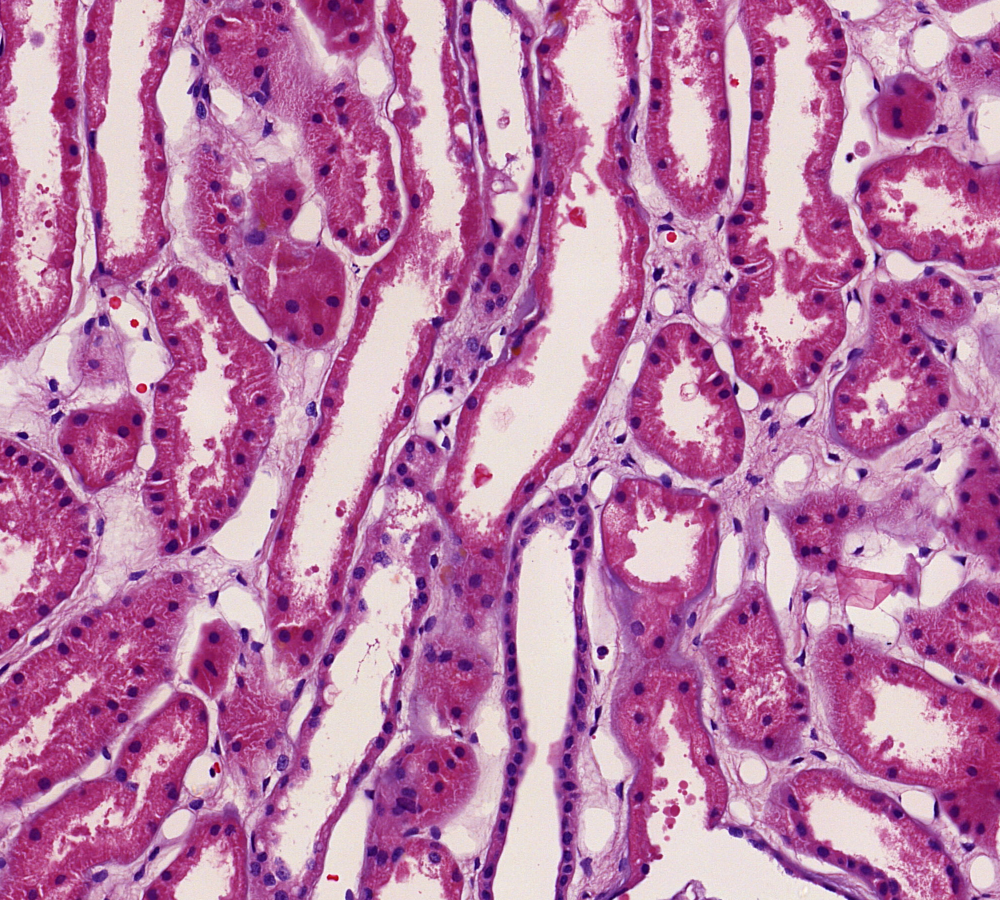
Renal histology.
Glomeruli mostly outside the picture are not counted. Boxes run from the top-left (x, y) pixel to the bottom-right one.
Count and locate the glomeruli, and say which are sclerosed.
None lies fully inside this field.